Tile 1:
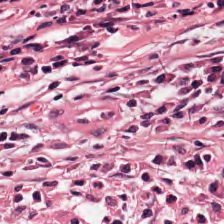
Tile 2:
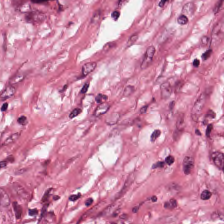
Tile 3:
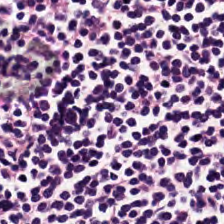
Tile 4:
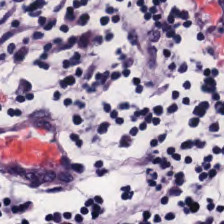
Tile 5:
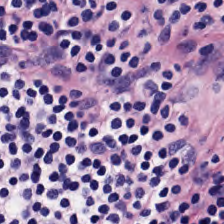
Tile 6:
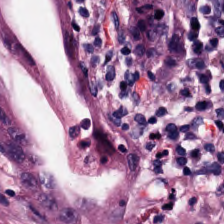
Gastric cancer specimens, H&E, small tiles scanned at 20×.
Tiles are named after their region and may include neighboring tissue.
Tile 1: stroma.
Tile 2: stroma.
Tile 3: lymphocyte aggregate.
Tile 4: lymphocyte aggregate.
Tile 5: lymphocyte aggregate.
Tile 6: normal gastric mucosa.